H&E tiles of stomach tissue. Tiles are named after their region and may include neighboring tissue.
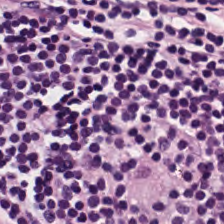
Region of lymphocyte aggregate.
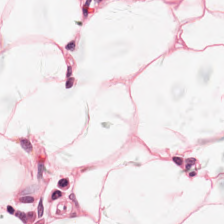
Region of adipose tissue.
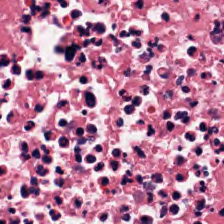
Region of debris.
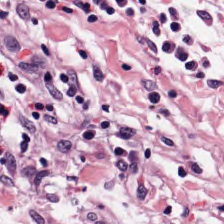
Region of stroma.
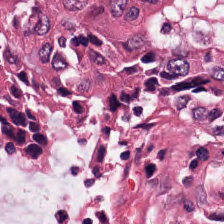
Region of tumor epithelium.
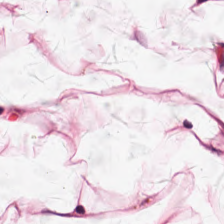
Region of adipose tissue.